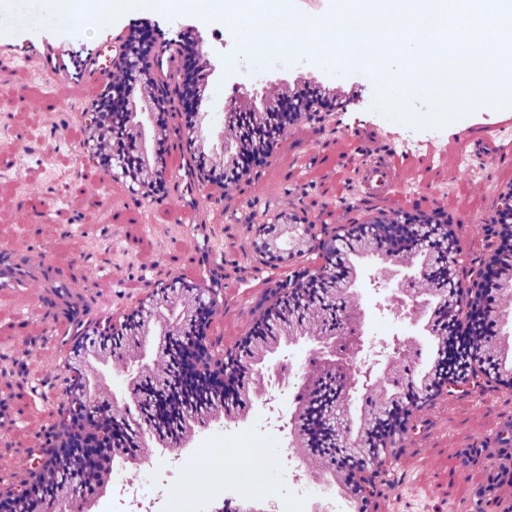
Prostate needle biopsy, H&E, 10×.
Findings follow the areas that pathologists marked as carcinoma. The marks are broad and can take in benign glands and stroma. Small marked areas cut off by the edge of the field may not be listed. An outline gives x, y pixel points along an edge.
Benign prostatic tissue; no carcinoma.